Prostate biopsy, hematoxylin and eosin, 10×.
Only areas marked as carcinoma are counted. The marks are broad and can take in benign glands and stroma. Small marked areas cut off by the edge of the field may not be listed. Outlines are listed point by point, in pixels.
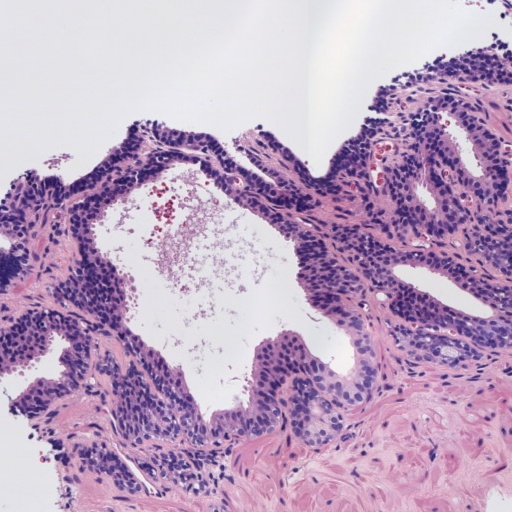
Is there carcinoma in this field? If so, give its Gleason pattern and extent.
No carcinoma. Benign prostate.